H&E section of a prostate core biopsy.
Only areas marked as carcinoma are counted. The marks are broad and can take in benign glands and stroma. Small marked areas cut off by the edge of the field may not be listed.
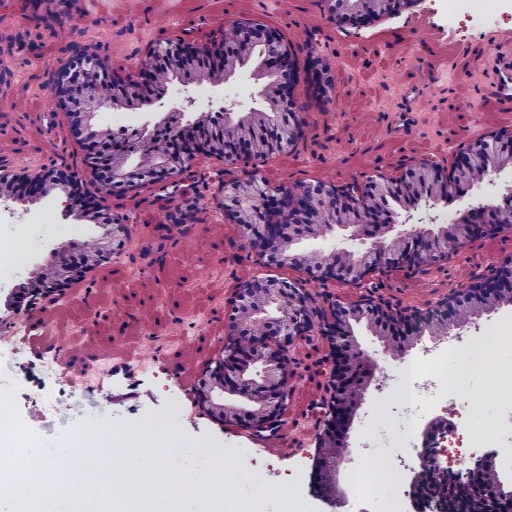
No carcinoma. Benign prostate.